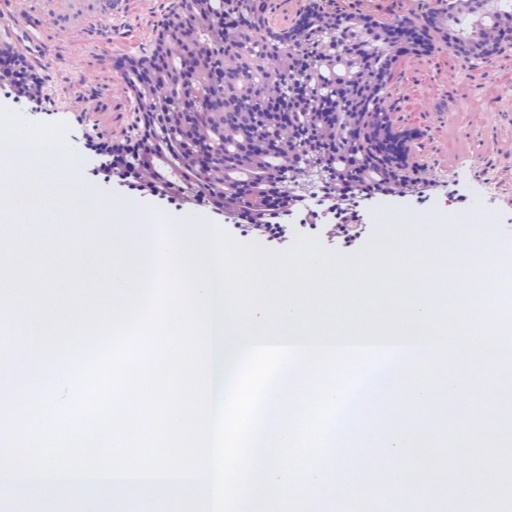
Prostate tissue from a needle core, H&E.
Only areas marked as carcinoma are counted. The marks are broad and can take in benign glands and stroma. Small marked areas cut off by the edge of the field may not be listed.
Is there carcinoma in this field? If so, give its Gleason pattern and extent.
Yes: adenocarcinoma of the prostate, Gleason pattern 4.
Pattern 4 in about 60% of the tissue.
There is a cribriform component.